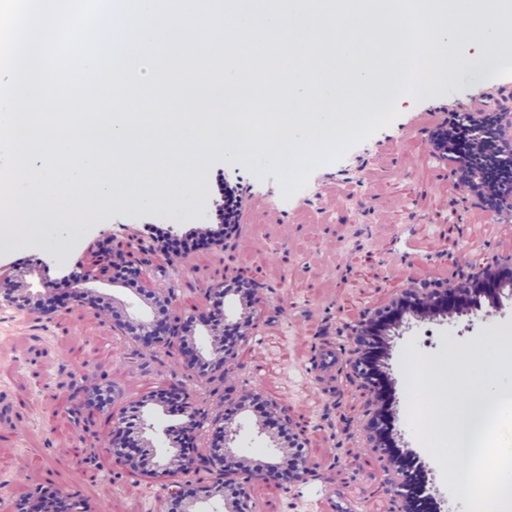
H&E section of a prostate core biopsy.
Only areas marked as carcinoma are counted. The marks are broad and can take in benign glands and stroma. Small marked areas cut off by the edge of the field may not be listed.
No carcinoma. Benign prostate.